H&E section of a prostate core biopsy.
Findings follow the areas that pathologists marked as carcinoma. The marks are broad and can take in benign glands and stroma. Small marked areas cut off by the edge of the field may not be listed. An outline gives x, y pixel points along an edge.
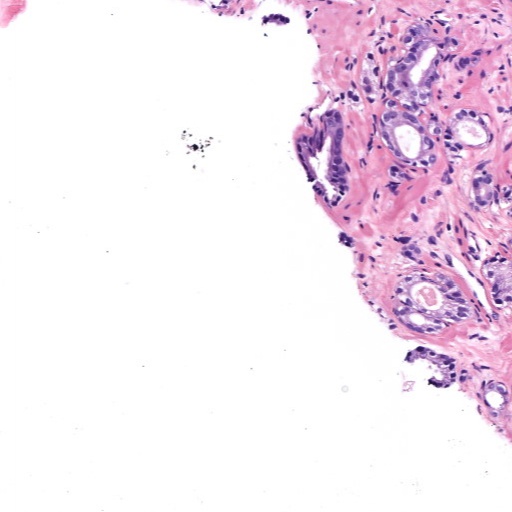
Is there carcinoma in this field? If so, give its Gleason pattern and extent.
Yes: adenocarcinoma, Gleason pattern 3.
Pattern 3 in about 30% of the tissue.
Pattern 3:
455,34 421,35 416,42 408,44 403,57 387,68 384,78 386,105 380,118 350,119 329,107 319,115 317,125 310,133 296,135 298,160 327,207 340,207 348,200 351,193 349,175 354,159 374,144 386,145 392,156 418,171 426,172 435,167 439,161 438,144 425,128 427,120 442,120 443,152 453,164 461,167 473,151 484,151 494,145 495,139 490,136 493,127 487,122 487,115 474,106 456,106 444,116 433,108 433,88 442,76 442,60 461,48
400,278 394,288 398,300 394,309 401,320 416,333 432,335 452,330 475,339 485,360 486,405 493,412 506,412 511,407 511,340 473,307 458,282 446,272 445,276 435,269 424,269